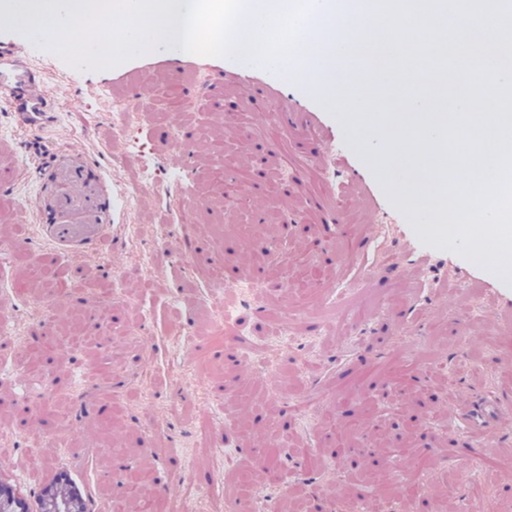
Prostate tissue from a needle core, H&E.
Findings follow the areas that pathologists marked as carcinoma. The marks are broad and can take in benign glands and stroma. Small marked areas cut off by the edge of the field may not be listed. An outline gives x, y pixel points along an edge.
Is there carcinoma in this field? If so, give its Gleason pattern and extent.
Yes: adenocarcinoma of the prostate, Gleason pattern 3.
Pattern 3 in under 5% of the tissue.
Pattern 3:
0,464 0,511 87,511 87,483 75,468 55,468 47,473 40,487 30,493 19,493